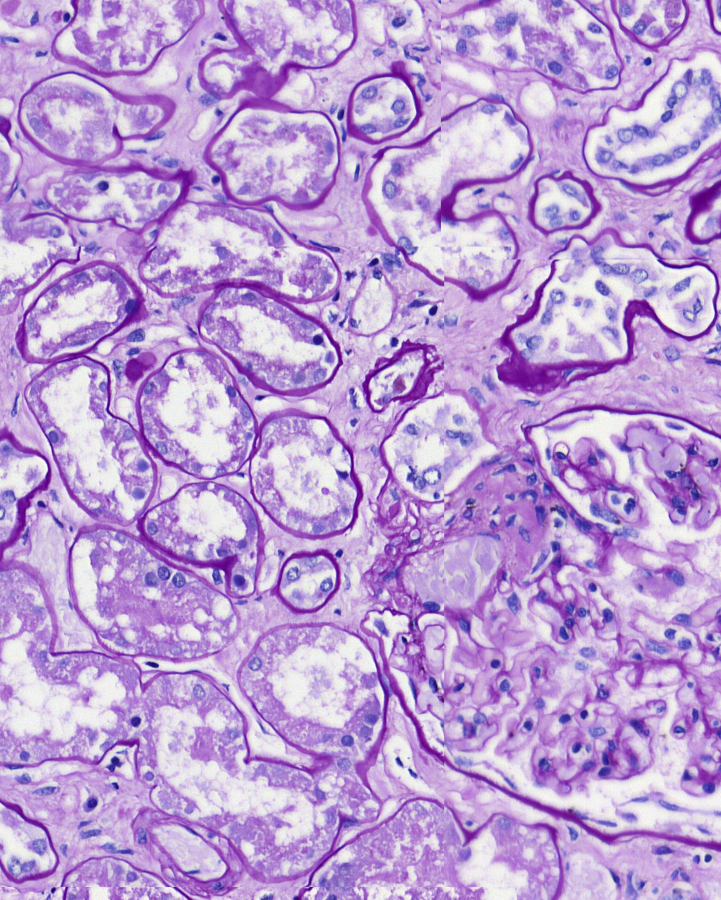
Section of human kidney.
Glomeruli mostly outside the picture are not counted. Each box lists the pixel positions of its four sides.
One non-sclerosed glomerulus.
Non-sclerosed:
- left=362, top=406, right=720, bottom=858 (cut by the edge)